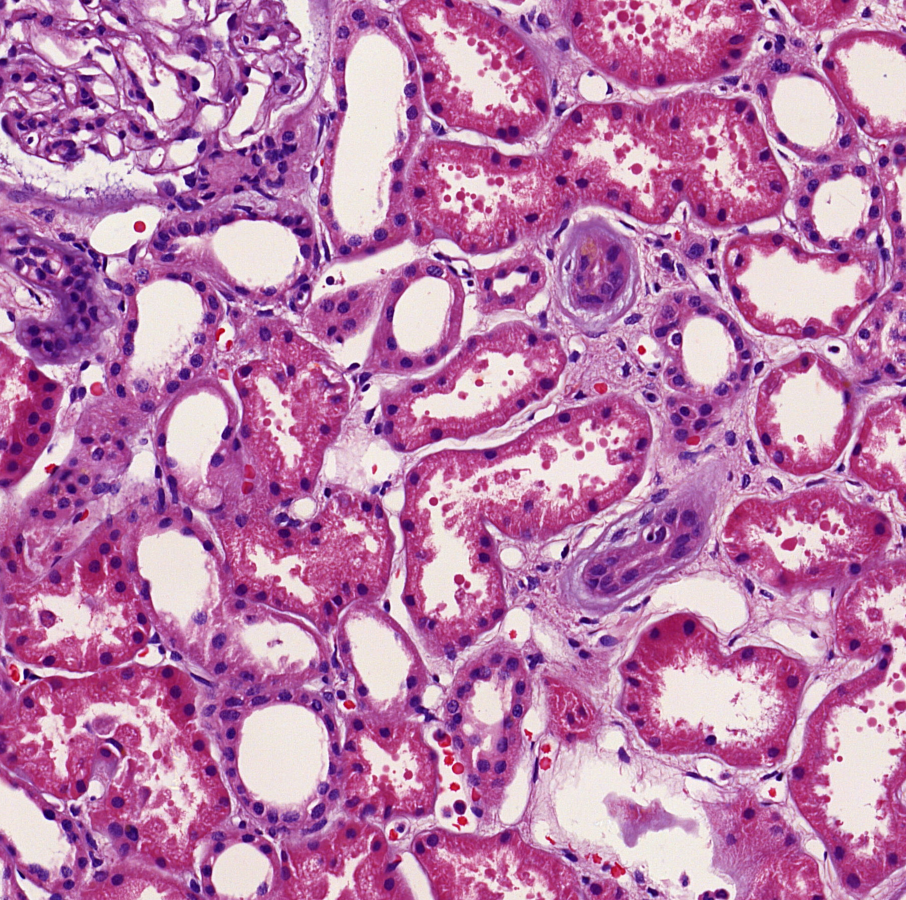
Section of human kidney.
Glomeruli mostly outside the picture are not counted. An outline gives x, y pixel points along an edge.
Non-sclerosed glomerulus: 0,188 65,207 126,203 243,160 308,115 330,0 0,0 (cut by the edge)
One non-sclerosed glomerulus.